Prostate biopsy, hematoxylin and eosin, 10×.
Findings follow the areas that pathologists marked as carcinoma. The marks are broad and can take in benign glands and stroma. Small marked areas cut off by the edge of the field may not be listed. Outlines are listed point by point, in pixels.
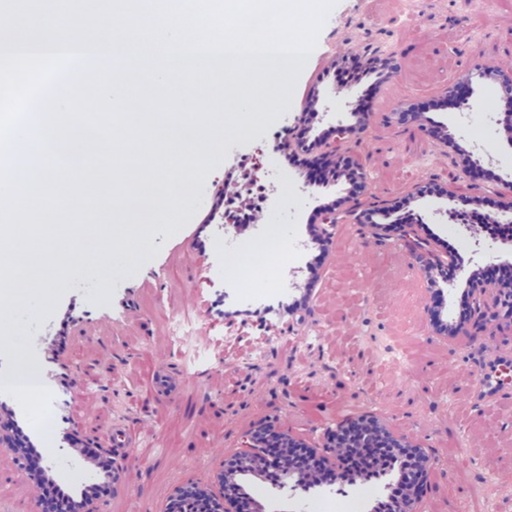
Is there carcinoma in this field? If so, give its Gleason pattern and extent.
No carcinoma. Benign prostate.